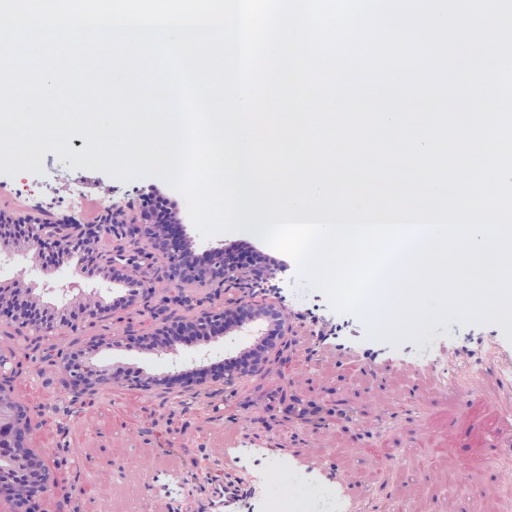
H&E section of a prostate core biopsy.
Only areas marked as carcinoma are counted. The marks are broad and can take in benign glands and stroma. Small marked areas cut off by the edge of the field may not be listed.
Benign prostatic tissue; no carcinoma.